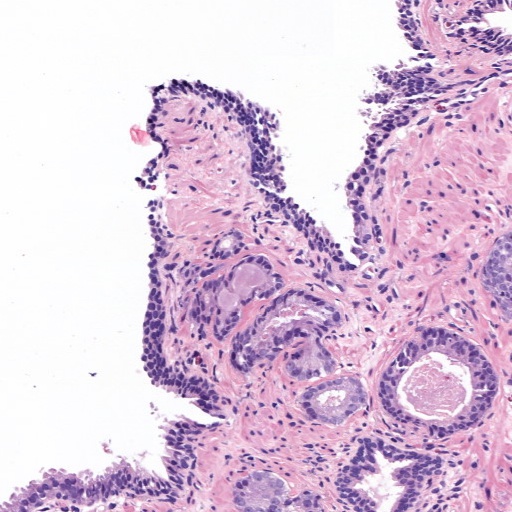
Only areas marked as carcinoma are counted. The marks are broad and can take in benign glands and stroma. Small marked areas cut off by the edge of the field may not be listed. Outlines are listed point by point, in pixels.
Prostate biopsy, hematoxylin and eosin, 10×.
Adenocarcinoma, Gleason pattern 3 in about 15% of the tissue.
Pattern 3:
511,229 480,270 481,291 491,313 489,334 479,349 447,326 412,326 401,333 379,377 369,386 349,377 328,349 325,337 347,324 341,304 339,308 293,287 276,295 233,335 233,368 245,376 266,363 280,364 284,375 301,389 304,409 316,428 343,428 381,412 406,431 443,442 459,438 497,411 505,393 502,355 511,335